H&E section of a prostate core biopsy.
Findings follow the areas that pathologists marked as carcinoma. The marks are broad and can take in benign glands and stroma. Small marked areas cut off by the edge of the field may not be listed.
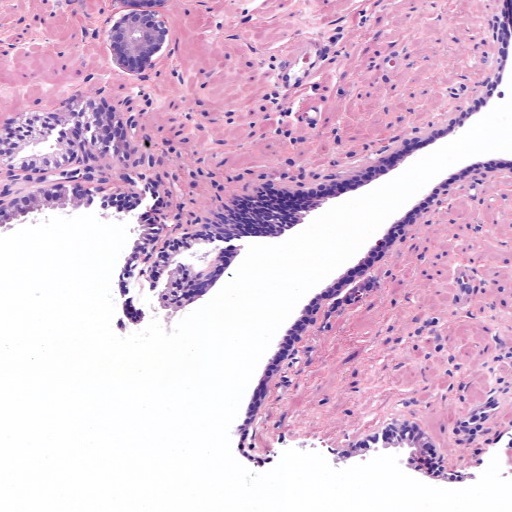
Adenocarcinoma of the prostate, Gleason pattern 3 in under 5% of the tissue.